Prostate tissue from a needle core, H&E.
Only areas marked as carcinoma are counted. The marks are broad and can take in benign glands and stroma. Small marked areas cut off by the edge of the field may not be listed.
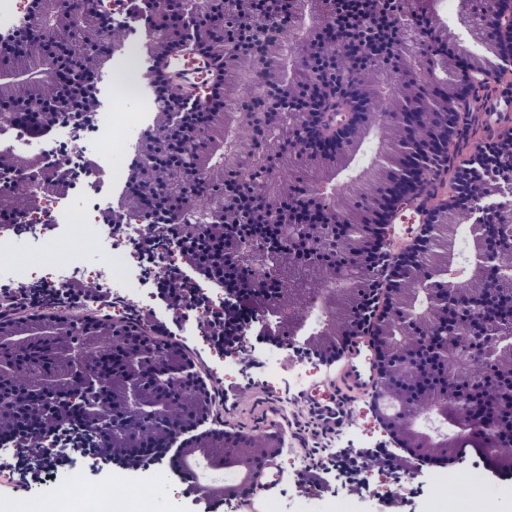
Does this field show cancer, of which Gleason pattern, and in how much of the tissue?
Yes: adenocarcinoma, Gleason pattern 4.
Pattern 4 in about 85% of the tissue.
There is a cribriform component.